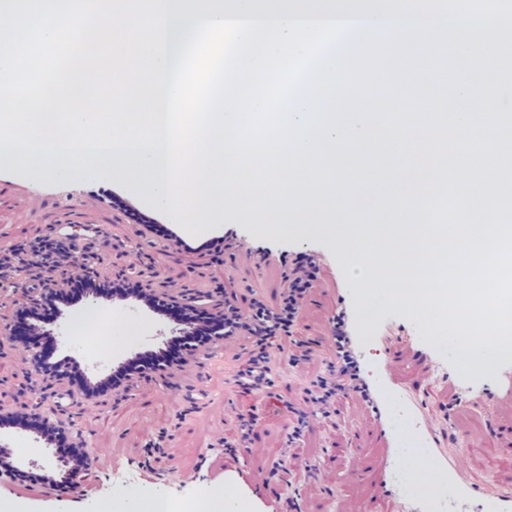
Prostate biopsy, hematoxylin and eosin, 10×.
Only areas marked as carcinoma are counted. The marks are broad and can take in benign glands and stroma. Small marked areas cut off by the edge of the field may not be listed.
Benign prostatic tissue; no carcinoma.